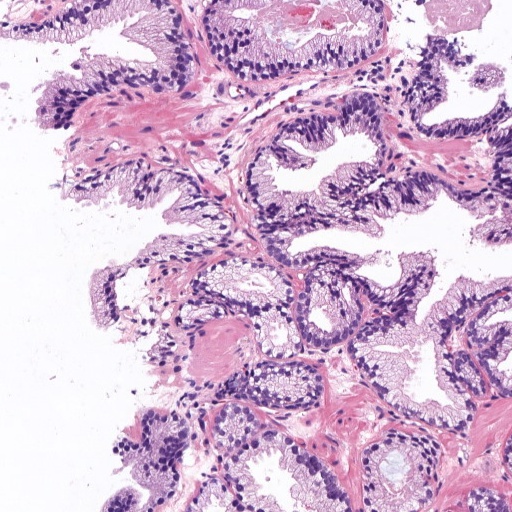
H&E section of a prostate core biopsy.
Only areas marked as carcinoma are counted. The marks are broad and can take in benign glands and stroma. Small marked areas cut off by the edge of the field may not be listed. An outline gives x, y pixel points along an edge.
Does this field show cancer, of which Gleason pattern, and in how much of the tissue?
Yes: adenocarcinoma of the prostate, Gleason pattern 3.
Pattern 3 in nearly all of the tissue.
Pattern 3:
17,4 11,41 76,48 29,89 60,133 48,187 160,219 87,276 94,325 164,393 111,442 105,510 511,511 511,272 442,280 429,248 384,246 450,202 511,247 511,65 468,49 495,0